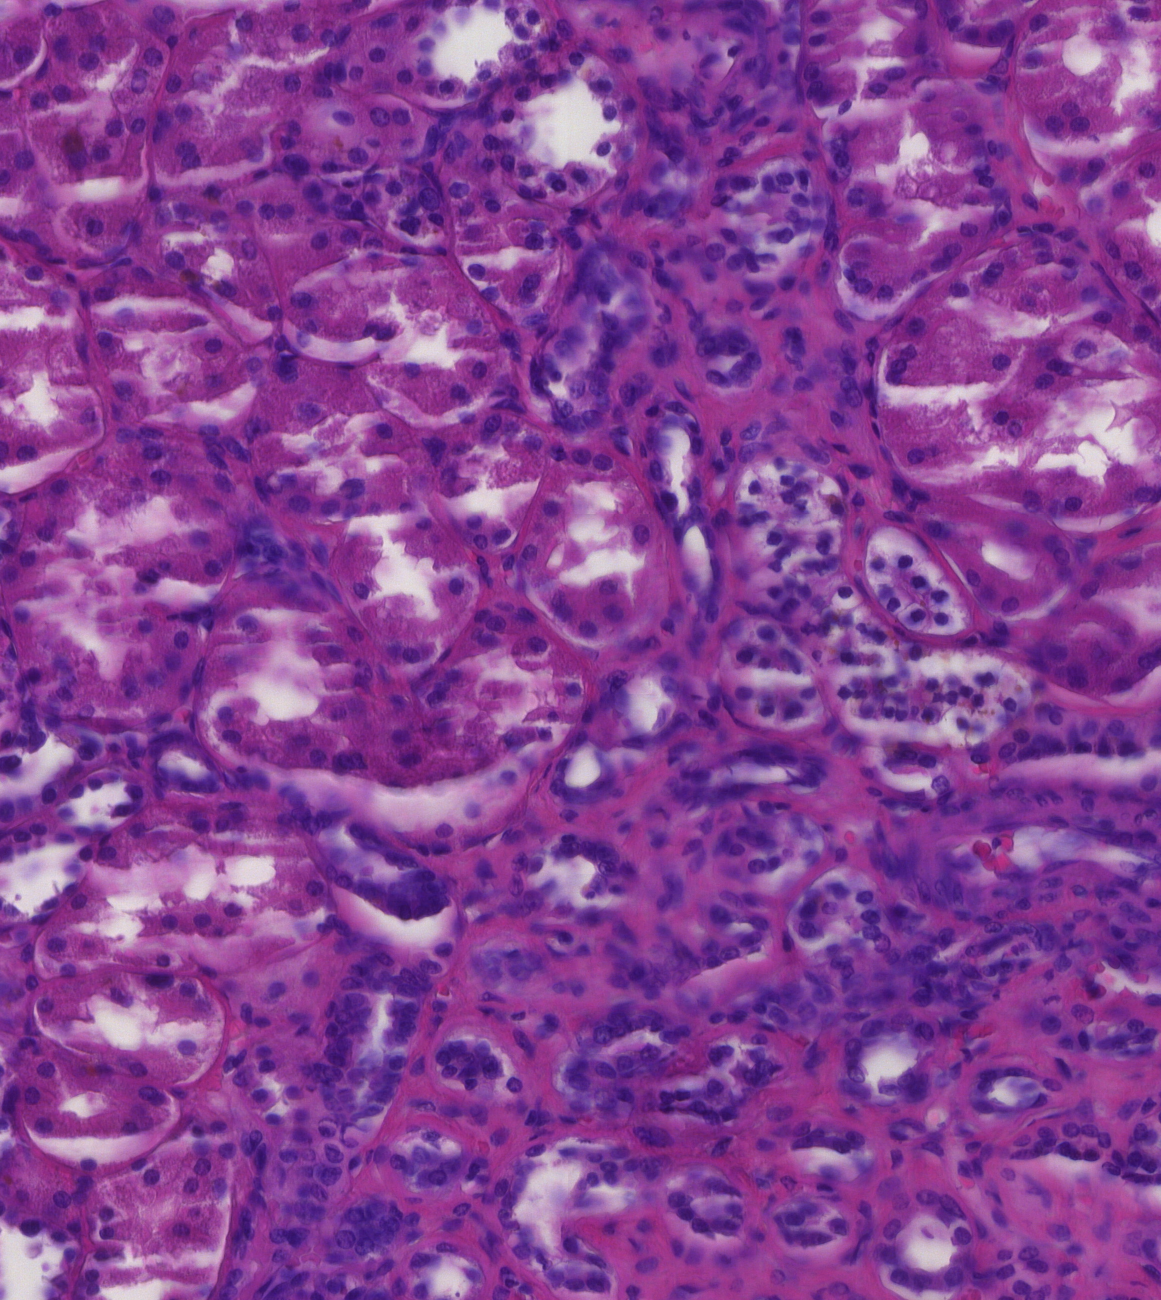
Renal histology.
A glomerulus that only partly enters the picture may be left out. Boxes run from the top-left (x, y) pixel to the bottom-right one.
This field holds no glomerulus.